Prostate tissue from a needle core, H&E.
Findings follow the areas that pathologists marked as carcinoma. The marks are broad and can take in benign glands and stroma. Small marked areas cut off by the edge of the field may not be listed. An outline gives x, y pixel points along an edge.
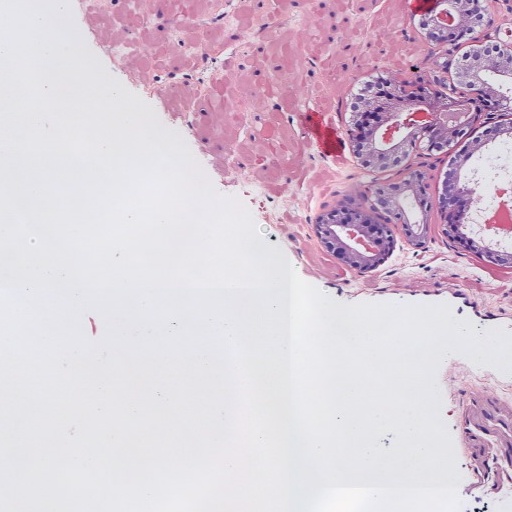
Prostatic adenocarcinoma, Gleason pattern 3 in about 55% of the tissue.
Pattern 3:
(435, 0) (421, 50) (399, 72) (311, 86) (253, 181) (253, 203) (299, 272) (349, 301) (451, 298) (459, 317) (508, 319) (511, 162) (493, 166) (506, 182) (483, 191) (477, 156) (511, 141) (511, 0)